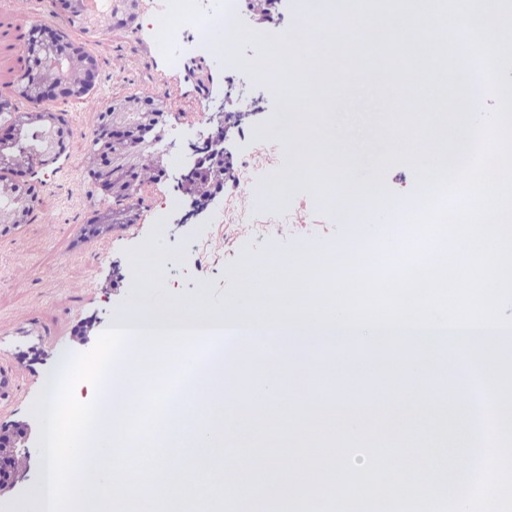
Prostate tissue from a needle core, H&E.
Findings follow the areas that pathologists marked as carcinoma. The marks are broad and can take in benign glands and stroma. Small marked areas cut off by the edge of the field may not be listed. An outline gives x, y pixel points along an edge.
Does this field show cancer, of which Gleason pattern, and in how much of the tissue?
Yes: adenocarcinoma of the prostate, Gleason pattern 3.
Pattern 3 in about 50% of the tissue.
Pattern 3:
39,315 24,316 14,324 16,329 0,336 0,499 12,492 24,464 19,439 21,396 43,367 50,346 50,326
10,0 14,37 0,66 0,250 38,229 31,182 40,175 68,176 81,189 66,255 116,249 161,210 161,176 145,166 166,130 161,101 145,87 97,83 90,45 133,0